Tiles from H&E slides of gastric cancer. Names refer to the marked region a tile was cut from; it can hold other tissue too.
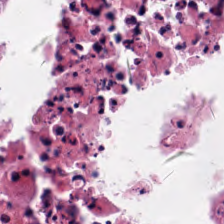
Debris.
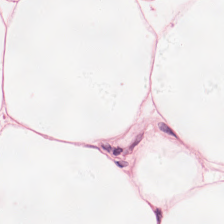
Adipose tissue.
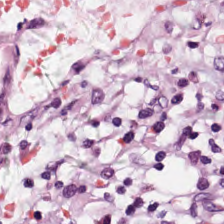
Stroma.
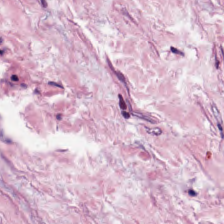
Stroma.
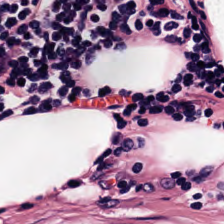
Lymphocyte aggregate.
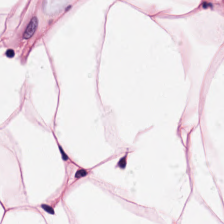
Adipose tissue.